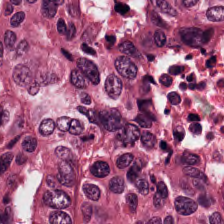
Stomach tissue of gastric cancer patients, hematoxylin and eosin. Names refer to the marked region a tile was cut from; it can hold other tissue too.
Tissue type: tumor epithelium.
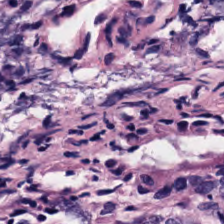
Tissue type: stroma.
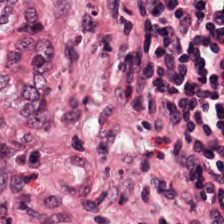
Tissue type: tumor epithelium.
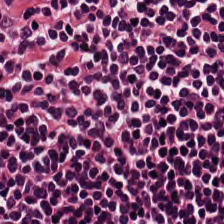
Tissue type: lymphocyte aggregate.
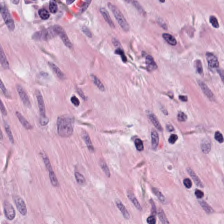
Tissue type: smooth muscle.
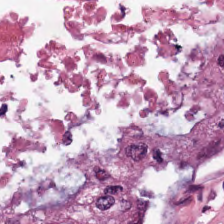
Tissue type: debris.